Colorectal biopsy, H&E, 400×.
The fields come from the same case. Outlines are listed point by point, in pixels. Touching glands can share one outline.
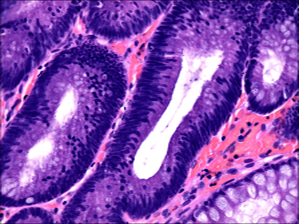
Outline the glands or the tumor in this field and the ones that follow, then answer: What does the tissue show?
Epithelium in the picture above:
80,0 0,0 0,93 13,89 50,45 60,40 73,24
119,55 86,41 61,52 38,75 0,139 0,205 48,201 92,165 124,98
52,214 42,208 30,207 13,215 6,223 52,223
298,0 180,0 148,44 110,150 61,222 147,218 182,187 243,80 248,108 262,114 298,91
83,22 87,31 111,42 145,29 170,0 87,0
298,159 265,164 221,185 176,223 298,223
298,102 289,108 278,123 279,130 288,138 298,139
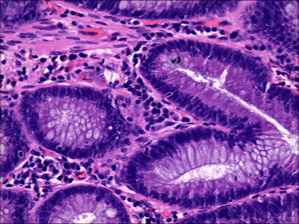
Epithelium in the picture above:
0,26 37,20 43,0 0,0
0,110 0,174 6,175 22,161 28,148 17,120 9,111
0,190 0,223 26,223 28,211 34,204 28,191 13,189
18,104 20,117 39,144 64,156 96,158 128,141 129,124 107,97 91,87 42,88
36,212 36,223 131,223 121,202 103,187 61,189
66,0 80,7 96,8 136,19 172,18 176,20 187,20 208,13 223,16 226,11 234,8 237,0
151,46 139,70 194,118 239,132 196,126 154,140 120,172 125,185 197,208 298,184 298,94 240,51 192,40
298,192 201,212 181,223 298,223
251,4 242,17 244,24 261,38 298,55 298,0 257,0
Low-grade dysplasia (intraepithelial neoplasia).